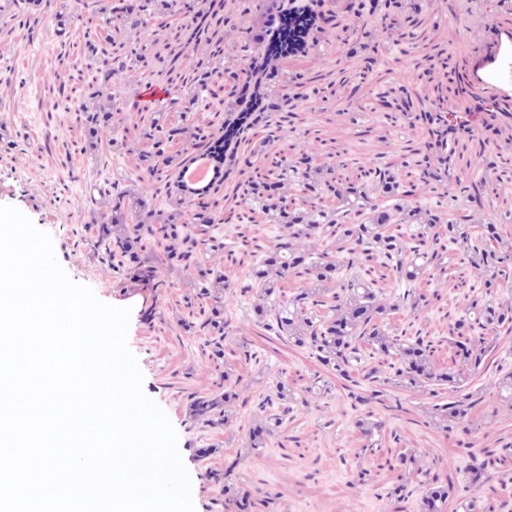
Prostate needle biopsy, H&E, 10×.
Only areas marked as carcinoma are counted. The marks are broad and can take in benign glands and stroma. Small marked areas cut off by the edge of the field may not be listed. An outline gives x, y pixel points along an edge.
Diagnosis: adenocarcinoma
Gleason pattern 5: about 60% of the tissue
Pattern 5:
0,72 46,123 116,169 172,175 208,139 256,26 280,0 0,0
511,191 352,186 229,259 173,398 197,511 511,511
336,3 353,12 366,24 383,24 387,20 395,20 400,24 416,0 336,0